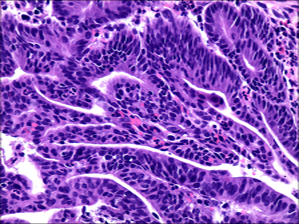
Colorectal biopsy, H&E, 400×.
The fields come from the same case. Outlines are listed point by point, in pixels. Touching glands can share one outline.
Tumor epithelium in the picture above:
0,15 0,131 37,146 45,188 33,197 0,166 0,223 74,223 68,208 98,199 126,223 298,223 298,140 257,9 205,10 222,57 160,17 98,54 83,47 147,0 53,0 59,26
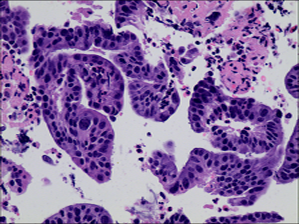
Tumor epithelium in the picture above:
0,0 0,38 7,40 16,52 23,51 26,41 26,16 24,12 11,11 7,0
0,157 0,183 9,186 13,191 19,191 21,180 20,172 14,167 11,161
38,26 34,43 35,79 44,97 44,119 57,144 92,178 104,182 110,173 113,133 109,122 98,110 104,110 113,120 122,105 123,86 112,65 104,58 88,54 54,55 51,50 86,48 92,43 106,49 121,49 124,71 135,71 153,80 151,84 130,84 134,106 144,117 166,119 175,110 178,95 172,95 166,110 157,108 165,88 166,71 162,63 155,67 141,65 138,42 133,34 115,35 110,29 98,25 82,25 74,29
46,221 46,223 112,223 109,214 94,204 75,204 65,207
139,0 116,0 115,21 118,26 123,21 124,18 135,8
150,158 151,166 158,167 156,173 167,191 176,194 197,185 213,194 228,196 232,205 253,203 264,179 270,174 266,163 230,154 215,154 201,148 192,150 180,171 163,153
207,72 194,87 189,119 193,129 200,132 208,126 217,136 214,146 225,150 274,149 282,136 280,111 254,105 252,99 225,95
280,217 277,214 271,215 267,212 255,212 243,216 212,217 207,221 207,223 238,223 241,221 247,221 250,223 267,223 270,221 278,221
298,121 287,144 284,170 277,174 282,178 298,177
298,64 294,66 286,76 286,87 295,97 298,97
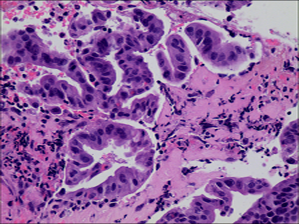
Tumor epithelium in the picture above:
0,36 1,62 12,66 17,62 29,61 64,71 82,88 83,92 79,95 73,86 65,86 51,75 44,76 39,84 31,87 23,83 22,89 34,98 32,102 35,106 47,104 56,112 63,102 80,106 100,103 110,111 112,118 148,119 155,111 151,100 132,105 128,109 121,107 125,98 147,90 152,85 151,73 146,63 133,54 136,50 146,51 153,40 163,33 162,22 148,12 135,9 136,14 133,17 136,27 120,33 104,27 110,16 108,10 97,9 71,25 71,36 84,34 92,28 99,35 96,46 82,50 77,59 71,62 49,50 31,28 10,31
146,132 114,123 92,134 76,135 68,146 71,159 66,167 66,186 57,193 57,197 67,200 80,194 92,197 98,192 110,191 120,182 128,182 132,190 137,189 150,173 153,161 151,142
298,173 274,186 249,177 213,179 205,189 217,198 197,196 188,208 173,208 156,223 212,223 213,210 217,208 223,215 230,205 230,190 264,196 260,205 246,211 234,223 298,223
171,35 166,41 167,48 157,55 157,59 164,70 165,78 180,80 188,67 190,55 180,37
185,29 198,50 211,58 245,60 253,56 251,50 221,42 216,32 202,24 192,23
298,120 292,121 283,130 280,138 283,159 290,163 298,161
Diagnosis: colorectal adenocarcinoma.